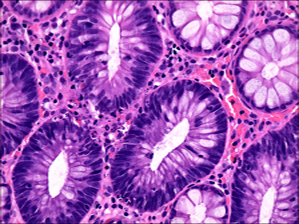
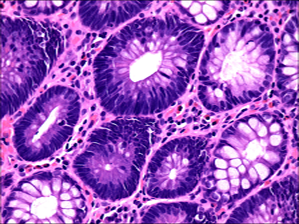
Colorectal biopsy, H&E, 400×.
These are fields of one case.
This is low-grade intraepithelial neoplasia.